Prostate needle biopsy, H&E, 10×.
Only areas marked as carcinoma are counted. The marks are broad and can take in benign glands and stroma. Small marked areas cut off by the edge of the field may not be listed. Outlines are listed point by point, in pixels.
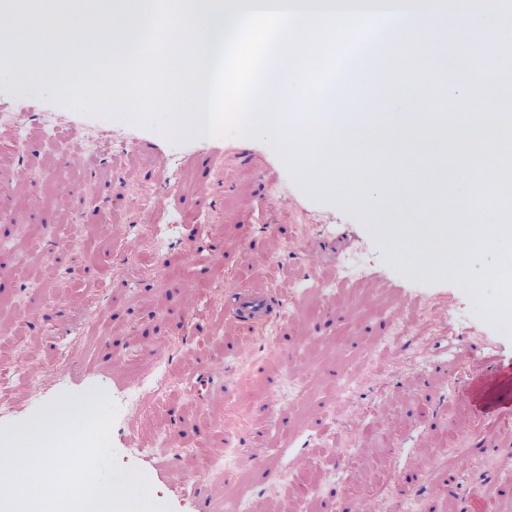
Benign prostatic tissue; no carcinoma.